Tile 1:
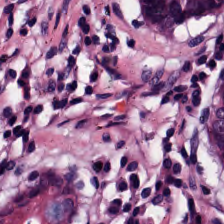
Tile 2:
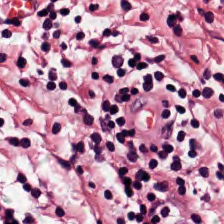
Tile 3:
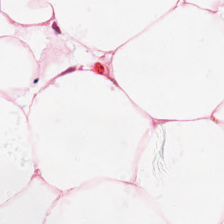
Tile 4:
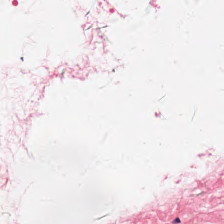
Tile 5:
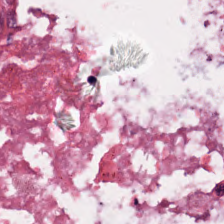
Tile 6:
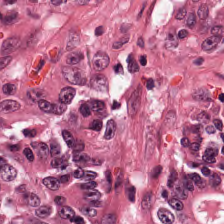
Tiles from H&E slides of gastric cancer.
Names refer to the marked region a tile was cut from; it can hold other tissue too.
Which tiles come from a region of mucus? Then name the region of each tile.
Tile 4.
Tile 1: stroma.
Tile 2: lymphocyte aggregate.
Tile 3: adipose tissue.
Tile 4: mucus.
Tile 5: debris.
Tile 6: tumor epithelium.